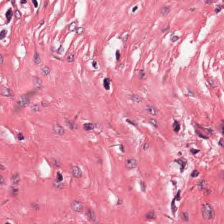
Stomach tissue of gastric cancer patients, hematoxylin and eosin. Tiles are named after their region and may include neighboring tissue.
Muscle.
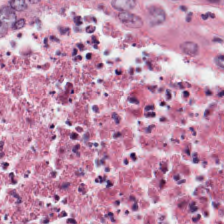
Debris.
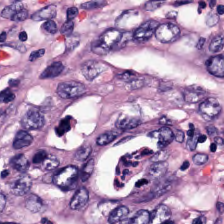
Tumor epithelium.
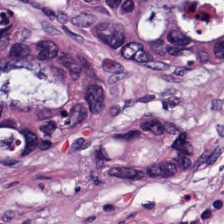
Tumor epithelium.